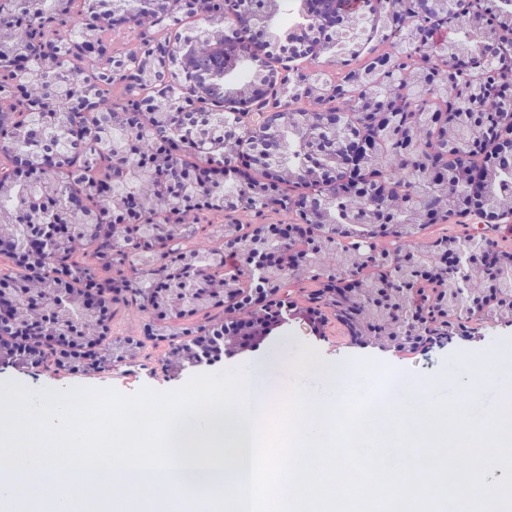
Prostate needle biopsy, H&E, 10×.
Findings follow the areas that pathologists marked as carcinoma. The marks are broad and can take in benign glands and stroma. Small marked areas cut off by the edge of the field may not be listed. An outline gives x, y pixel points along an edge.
Diagnosis: adenocarcinoma
Gleason pattern 4: nearly all of the tissue
Cribriform pattern: absent.
Pattern 4:
(0, 0) (0, 376) (283, 327) (443, 339) (511, 308) (511, 0) (296, 0) (293, 21)